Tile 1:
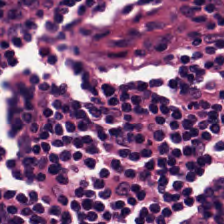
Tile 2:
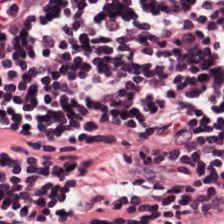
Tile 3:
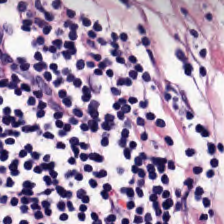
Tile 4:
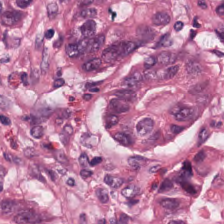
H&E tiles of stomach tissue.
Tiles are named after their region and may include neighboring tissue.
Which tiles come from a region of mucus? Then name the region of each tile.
None of them.
Tile 1: lymphocyte aggregate.
Tile 2: lymphocyte aggregate.
Tile 3: lymphocyte aggregate.
Tile 4: tumor epithelium.